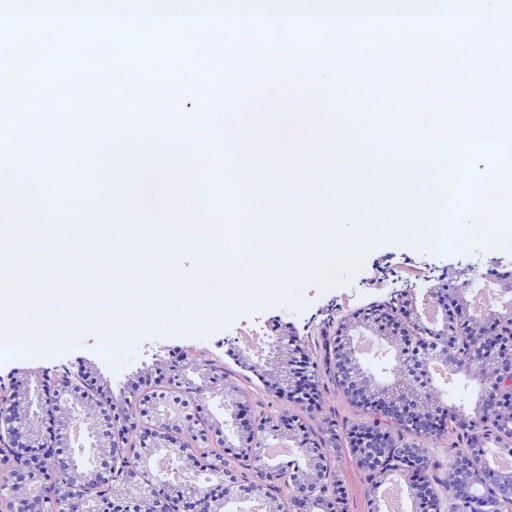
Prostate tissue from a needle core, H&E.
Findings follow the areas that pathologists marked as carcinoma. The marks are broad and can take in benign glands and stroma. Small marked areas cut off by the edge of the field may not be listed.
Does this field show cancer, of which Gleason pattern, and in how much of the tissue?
Yes: adenocarcinoma, Gleason pattern 3.
Pattern 3 in nearly all of the tissue.